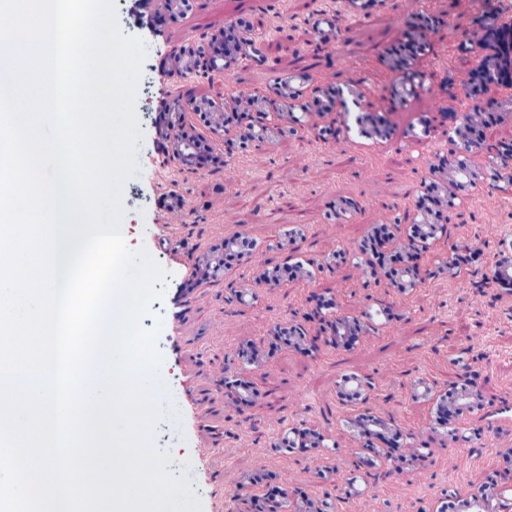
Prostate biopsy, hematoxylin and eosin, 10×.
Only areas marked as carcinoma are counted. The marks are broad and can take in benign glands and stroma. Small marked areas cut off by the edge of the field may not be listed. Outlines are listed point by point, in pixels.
Adenocarcinoma, Gleason pattern 4 in nearly all of the tissue.
Pattern 4:
142,0 225,511 511,511 511,14